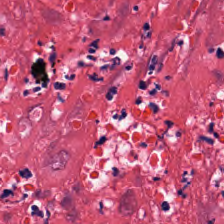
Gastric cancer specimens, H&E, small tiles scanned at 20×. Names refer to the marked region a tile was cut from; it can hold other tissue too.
Debris.
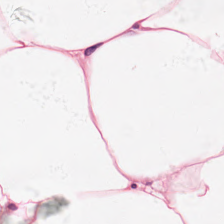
Adipose tissue.
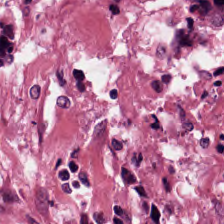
Debris.
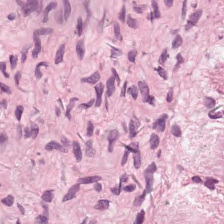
Stroma.
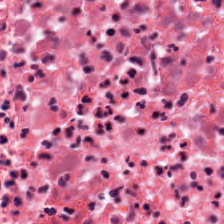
Debris.
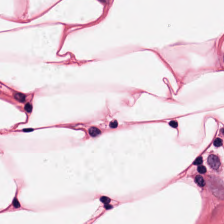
Adipose tissue.